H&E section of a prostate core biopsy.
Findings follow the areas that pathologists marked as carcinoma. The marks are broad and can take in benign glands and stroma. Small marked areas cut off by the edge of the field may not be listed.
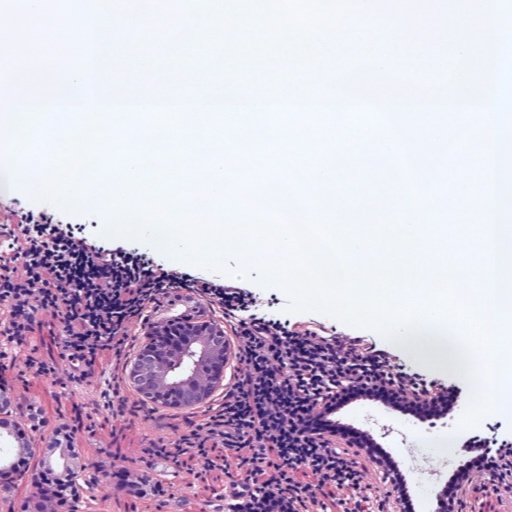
Adenocarcinoma of the prostate, Gleason pattern 3 in under 5% of the tissue.